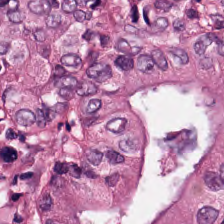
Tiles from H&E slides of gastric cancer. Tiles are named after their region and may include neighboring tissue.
Region of tumor epithelium.
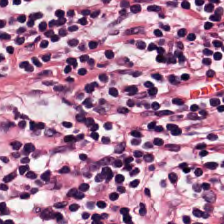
Region of lymphocyte aggregate.
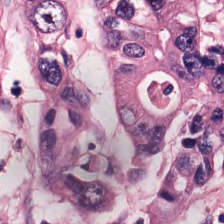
Region of tumor epithelium.
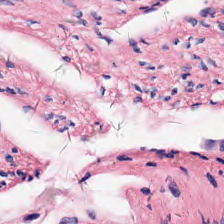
Region of smooth muscle.